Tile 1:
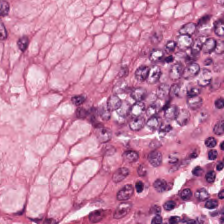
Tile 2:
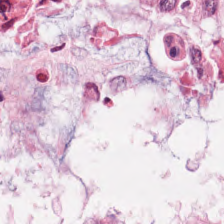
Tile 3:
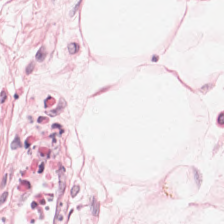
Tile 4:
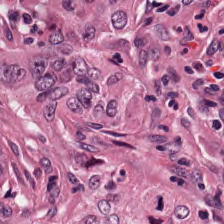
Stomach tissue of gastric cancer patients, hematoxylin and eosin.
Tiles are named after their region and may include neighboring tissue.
Tile 1: normal mucosa.
Tile 2: mucus.
Tile 3: adipose tissue.
Tile 4: tumor epithelium.